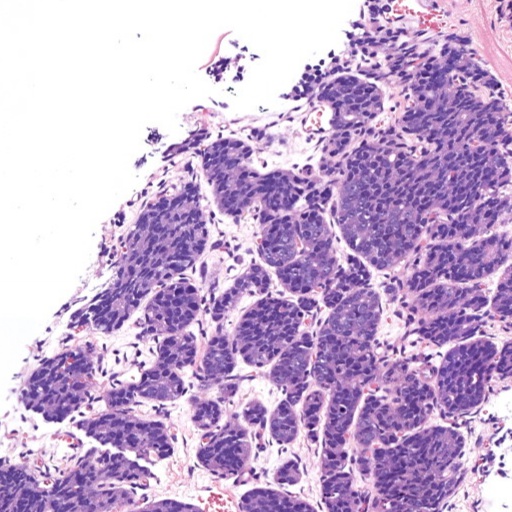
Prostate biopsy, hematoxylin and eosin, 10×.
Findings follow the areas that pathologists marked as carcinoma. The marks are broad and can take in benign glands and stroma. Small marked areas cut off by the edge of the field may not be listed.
Prostatic adenocarcinoma, Gleason pattern 5 in about 80% of the tissue.